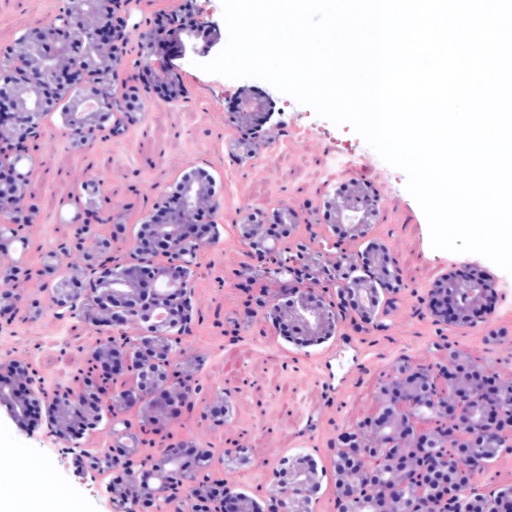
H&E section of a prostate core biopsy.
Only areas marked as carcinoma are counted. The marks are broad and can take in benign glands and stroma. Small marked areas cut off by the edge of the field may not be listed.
Adenocarcinoma, Gleason pattern 4 in about 70% of the tissue.
No cribriform glands.